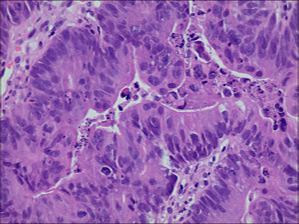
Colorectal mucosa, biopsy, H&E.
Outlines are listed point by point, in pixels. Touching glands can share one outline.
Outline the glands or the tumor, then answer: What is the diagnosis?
Tumor:
(37, 0) (0, 0) (0, 61) (7, 52) (9, 28) (27, 18)
(0, 113) (0, 223) (156, 223) (173, 173) (194, 167) (223, 134) (235, 144) (184, 223) (298, 223) (298, 0) (213, 0) (201, 22) (219, 56) (281, 91) (275, 123) (226, 89) (194, 112) (143, 100) (121, 111) (119, 134) (91, 126) (71, 171) (88, 109) (110, 107) (135, 77) (155, 90) (181, 85) (184, 61) (168, 38) (185, 32) (187, 0) (90, 0) (93, 25) (52, 35) (18, 101)
Colorectal adenocarcinoma.